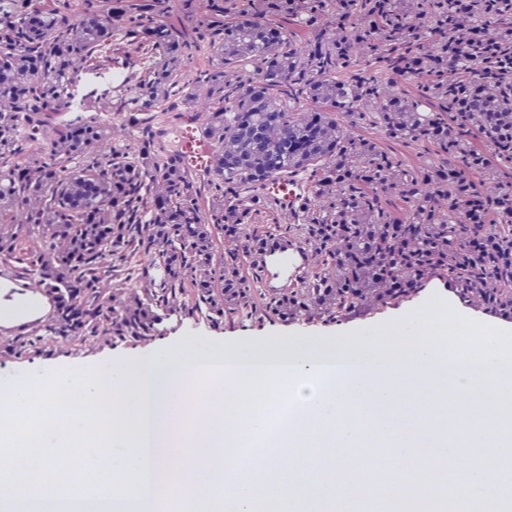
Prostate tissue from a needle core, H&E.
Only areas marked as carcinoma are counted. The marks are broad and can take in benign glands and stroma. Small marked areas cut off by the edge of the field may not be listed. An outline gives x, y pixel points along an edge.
Adenocarcinoma, Gleason pattern 5 in about 65% and pattern 4 in about 25% of the tissue.
Pattern 5:
(41, 270) (59, 332) (424, 279) (511, 324) (511, 0) (219, 0) (184, 162)
Pattern 4:
(202, 2) (0, 0) (0, 275) (28, 275) (153, 160) (189, 88)